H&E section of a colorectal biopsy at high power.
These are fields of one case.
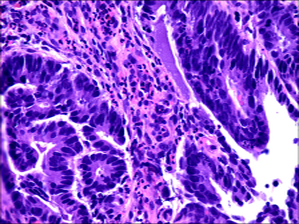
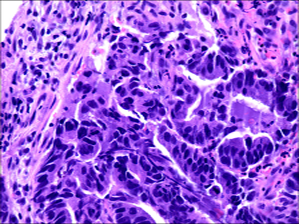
Impression: adenocarcinoma.